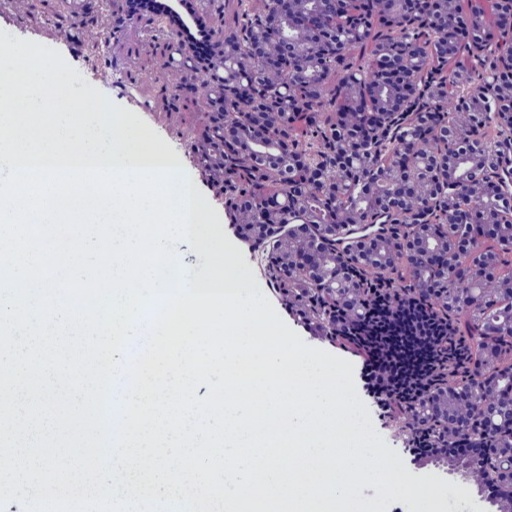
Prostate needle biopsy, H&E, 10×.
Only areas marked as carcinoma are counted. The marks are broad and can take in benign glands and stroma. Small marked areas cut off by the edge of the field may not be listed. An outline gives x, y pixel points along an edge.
Diagnosis: adenocarcinoma
Gleason pattern 4: about 60% of the tissue
Cribriform pattern: absent.
Pattern 4:
241,0 190,129 199,174 293,319 357,322 372,290 332,232 327,200 434,78 439,55 418,35 363,28 350,0
511,32 435,125 378,163 342,207 349,237 408,289 484,326 466,382 488,448 510,468